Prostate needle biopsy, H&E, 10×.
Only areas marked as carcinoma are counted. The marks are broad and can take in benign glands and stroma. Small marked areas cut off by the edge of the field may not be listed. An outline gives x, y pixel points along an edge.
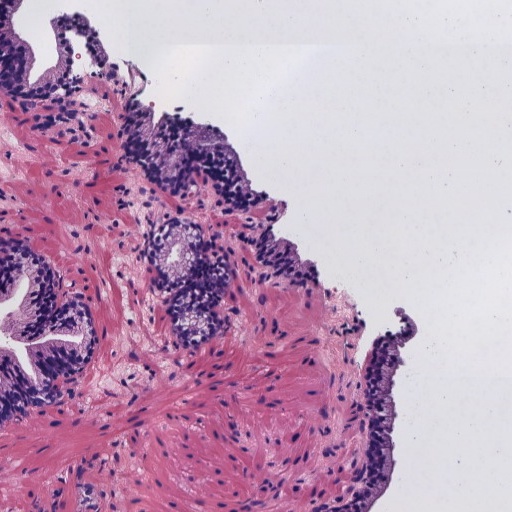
Benign prostatic tissue; no carcinoma.